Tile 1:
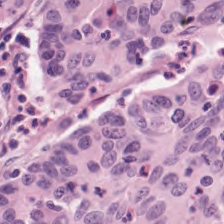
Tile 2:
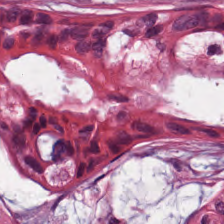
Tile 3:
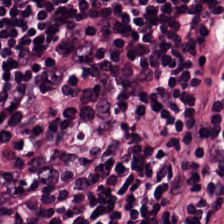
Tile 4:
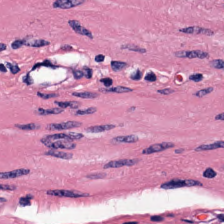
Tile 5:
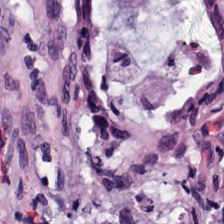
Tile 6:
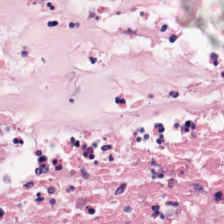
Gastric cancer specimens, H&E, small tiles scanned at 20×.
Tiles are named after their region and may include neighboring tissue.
Tile 1: tumor epithelium.
Tile 2: tumor epithelium.
Tile 3: lymphocyte aggregate.
Tile 4: smooth muscle.
Tile 5: tumor epithelium.
Tile 6: debris.